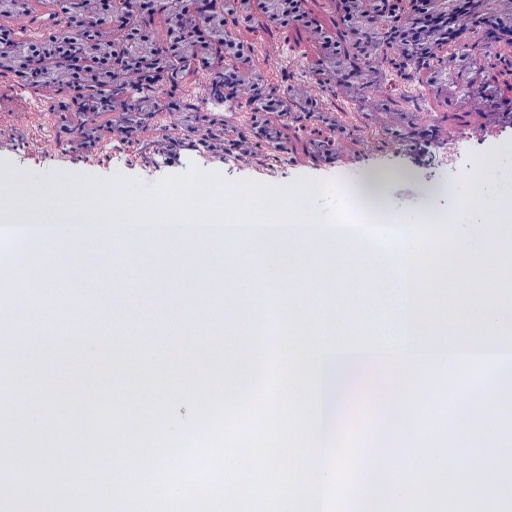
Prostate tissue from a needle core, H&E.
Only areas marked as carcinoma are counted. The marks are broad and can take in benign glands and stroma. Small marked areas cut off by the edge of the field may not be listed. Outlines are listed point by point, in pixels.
Diagnosis: adenocarcinoma
Gleason pattern 5: about 85% of the tissue
Pattern 5:
0,0 0,118 55,161 307,161 511,100 511,0